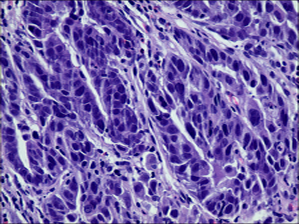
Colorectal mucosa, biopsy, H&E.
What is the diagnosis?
Adenocarcinoma.